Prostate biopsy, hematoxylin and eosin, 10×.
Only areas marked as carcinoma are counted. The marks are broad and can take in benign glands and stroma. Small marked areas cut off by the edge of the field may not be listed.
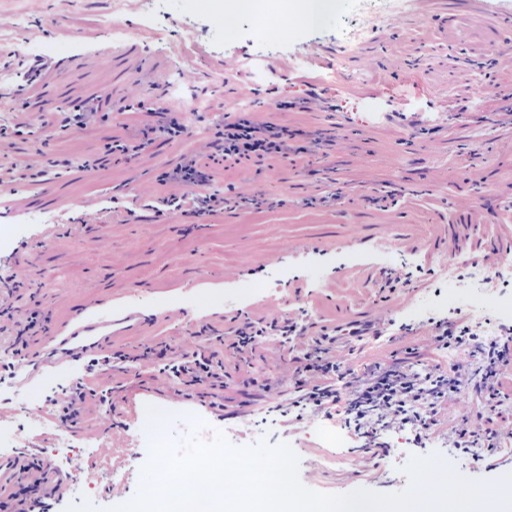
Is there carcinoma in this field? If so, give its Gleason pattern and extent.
Yes: adenocarcinoma of the prostate, Gleason pattern 5.
Pattern 5 in under 5% of the tissue.